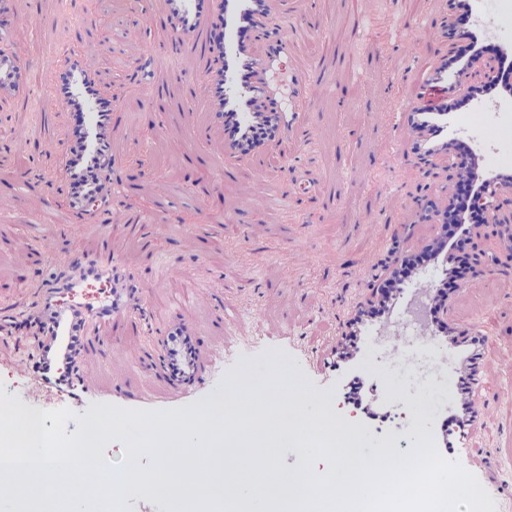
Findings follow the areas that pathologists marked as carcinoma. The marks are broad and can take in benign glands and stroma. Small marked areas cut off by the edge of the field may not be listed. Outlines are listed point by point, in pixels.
Prostate needle biopsy, H&E, 10×.
Benign prostatic tissue; no carcinoma.